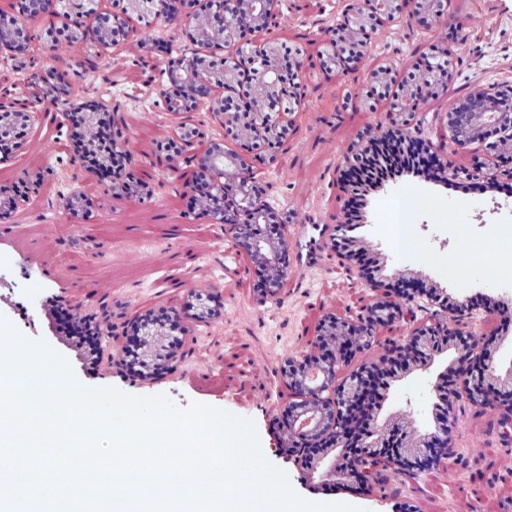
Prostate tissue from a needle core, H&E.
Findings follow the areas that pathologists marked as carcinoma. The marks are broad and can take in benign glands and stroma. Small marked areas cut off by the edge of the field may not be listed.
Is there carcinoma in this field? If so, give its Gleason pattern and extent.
Yes: adenocarcinoma of the prostate, Gleason pattern 4.
Pattern 4 in about 45% of the tissue.
No cribriform glands.